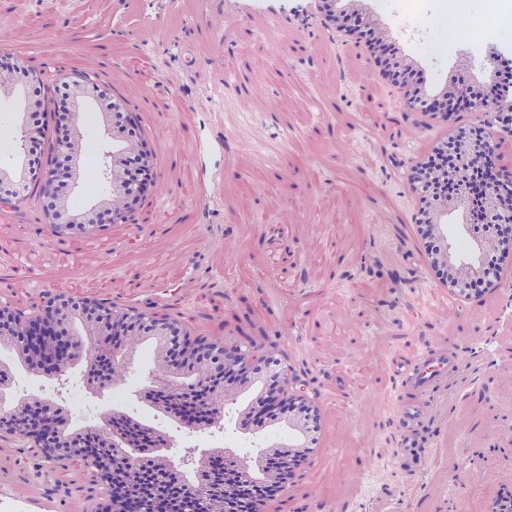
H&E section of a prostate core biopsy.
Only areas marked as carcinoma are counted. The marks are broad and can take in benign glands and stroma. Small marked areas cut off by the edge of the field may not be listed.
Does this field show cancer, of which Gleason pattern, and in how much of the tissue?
No carcinoma. Benign prostate.